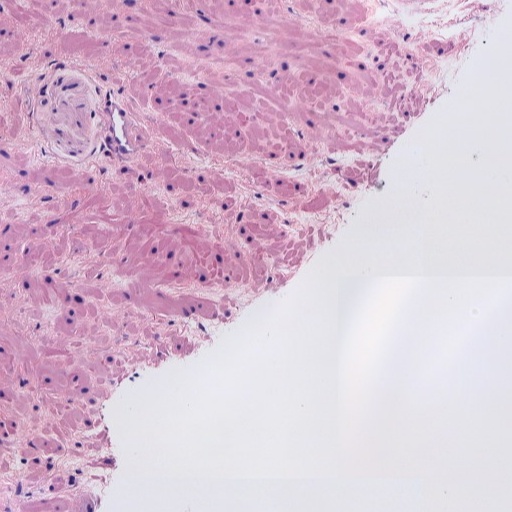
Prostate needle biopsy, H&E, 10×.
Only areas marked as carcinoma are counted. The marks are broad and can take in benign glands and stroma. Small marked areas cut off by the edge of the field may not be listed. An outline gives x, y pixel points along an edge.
No carcinoma. Benign prostate.